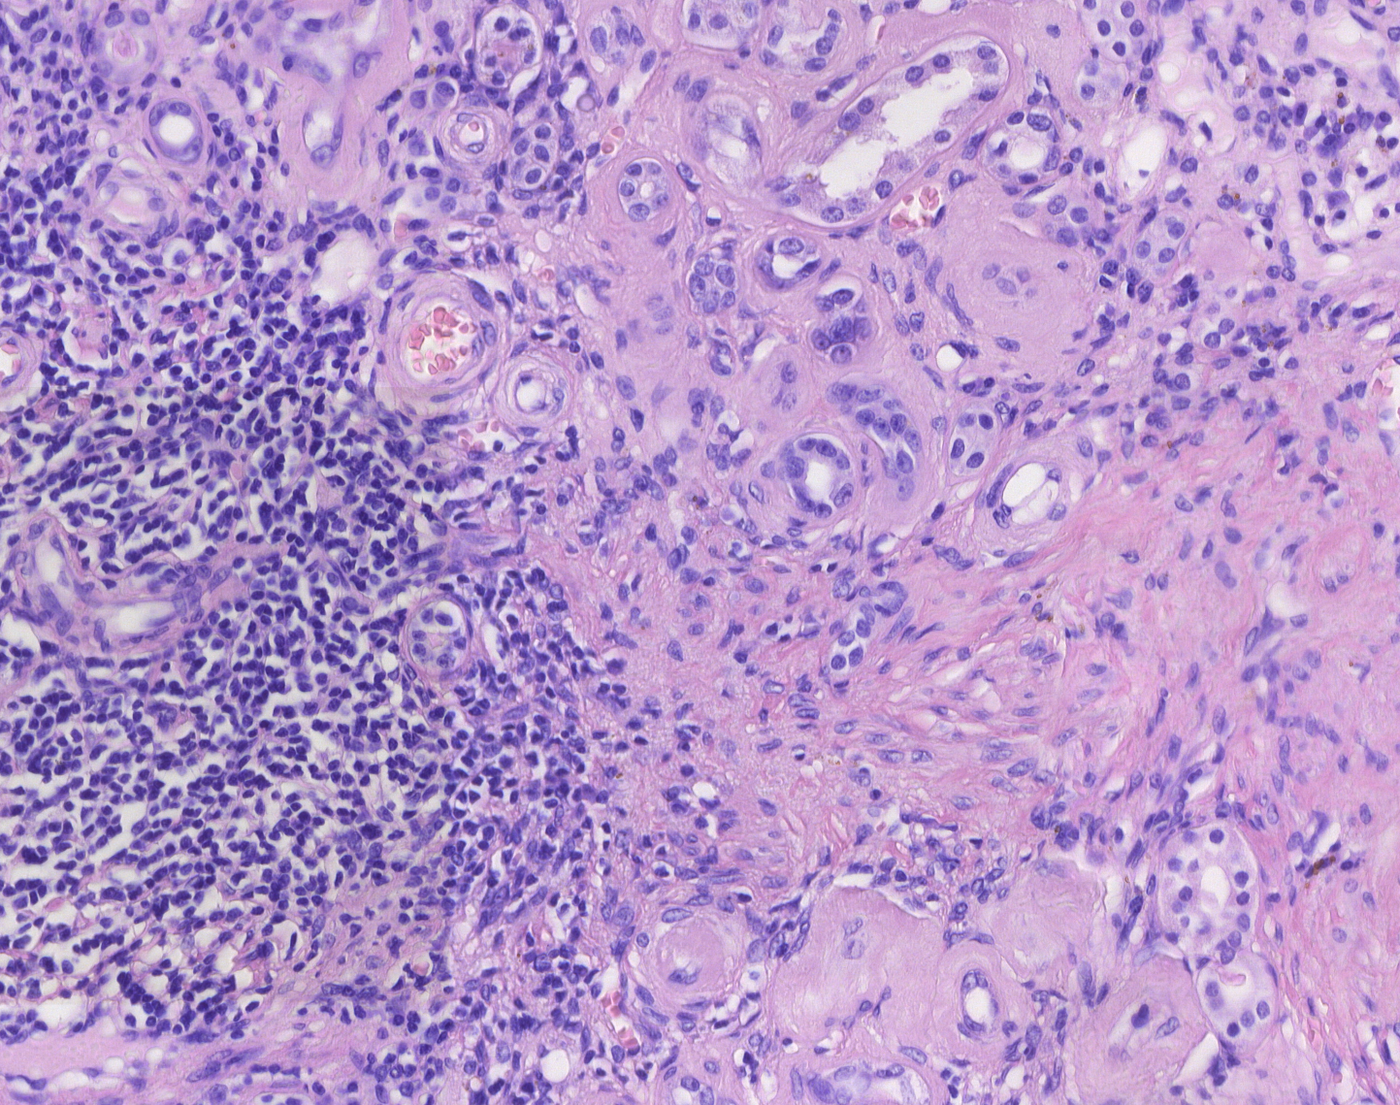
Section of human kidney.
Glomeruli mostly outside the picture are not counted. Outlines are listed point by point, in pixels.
This field holds no glomerulus.